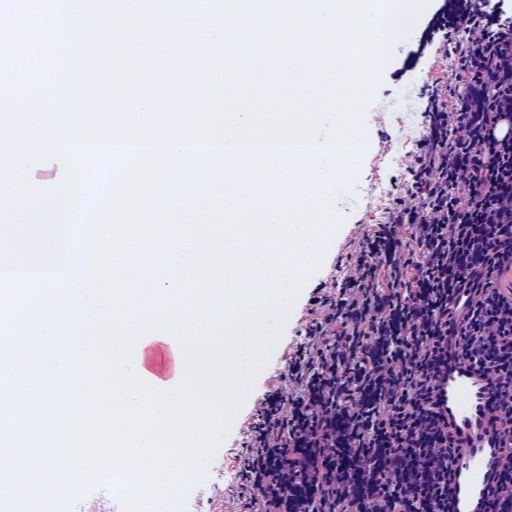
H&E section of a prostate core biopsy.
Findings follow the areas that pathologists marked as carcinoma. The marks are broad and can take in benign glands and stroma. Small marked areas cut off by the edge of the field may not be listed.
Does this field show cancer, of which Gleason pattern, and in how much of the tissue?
Yes: prostatic adenocarcinoma, Gleason pattern 5.
Pattern 5 in about 20% of the tissue.